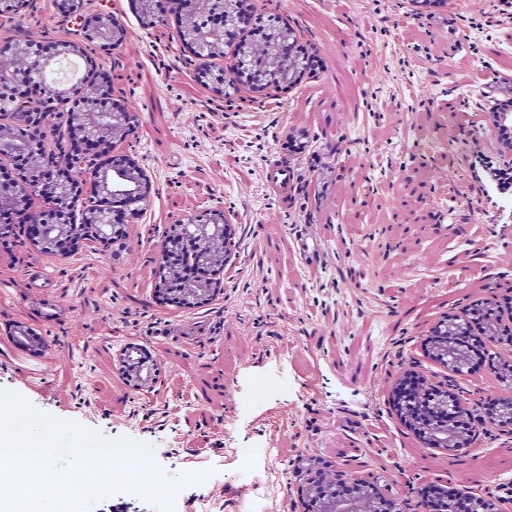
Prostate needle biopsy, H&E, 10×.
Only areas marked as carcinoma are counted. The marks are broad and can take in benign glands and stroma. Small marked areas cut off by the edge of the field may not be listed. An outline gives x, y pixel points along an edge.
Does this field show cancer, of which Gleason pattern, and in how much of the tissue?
Yes: prostatic adenocarcinoma, Gleason pattern 4.
Pattern 4 in under 5% of the tissue.
Cribriform pattern: absent.
Pattern 4:
179,0 173,23 190,55 223,66 246,90 263,97 290,94 305,79 313,55 283,13 257,8 249,0